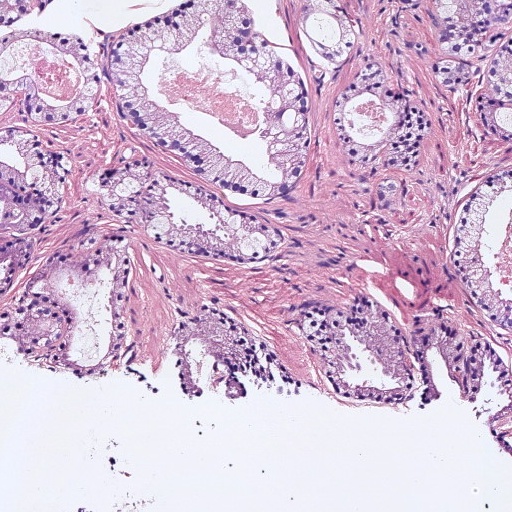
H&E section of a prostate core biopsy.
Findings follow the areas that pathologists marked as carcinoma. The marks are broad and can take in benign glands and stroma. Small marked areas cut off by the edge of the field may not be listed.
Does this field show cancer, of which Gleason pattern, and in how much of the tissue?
Yes: prostatic adenocarcinoma, Gleason pattern 3.
Pattern 3 in about 5% of the tissue.